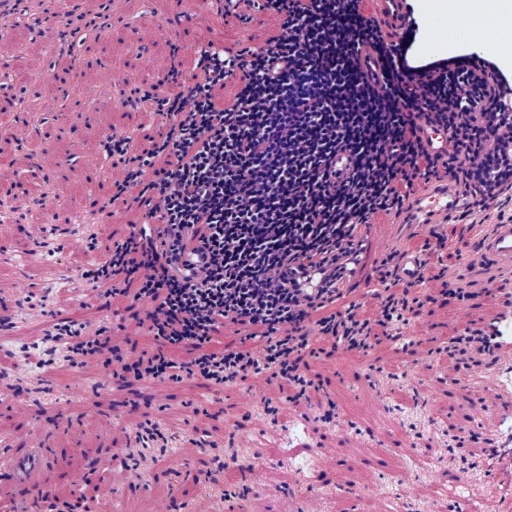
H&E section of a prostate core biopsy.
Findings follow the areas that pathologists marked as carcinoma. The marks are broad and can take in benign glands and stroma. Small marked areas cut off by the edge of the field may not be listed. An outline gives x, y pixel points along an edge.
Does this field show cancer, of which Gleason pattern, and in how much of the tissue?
Benign prostatic tissue; no carcinoma.